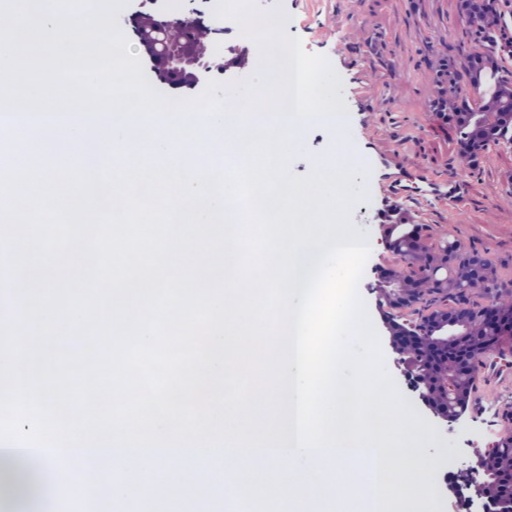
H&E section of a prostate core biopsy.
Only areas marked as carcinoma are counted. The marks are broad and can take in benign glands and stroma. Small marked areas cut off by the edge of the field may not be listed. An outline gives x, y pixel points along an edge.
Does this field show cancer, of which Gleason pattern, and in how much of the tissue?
Yes: prostatic adenocarcinoma, Gleason pattern 4.
Pattern 4 in about 45% of the tissue.
Pattern 4:
395,207 379,226 378,321 421,403 460,423 487,375 484,353 511,358 511,253 464,254 468,238 433,237 419,212
511,0 463,0 473,50 463,53 459,64 466,120 455,152 477,187 484,180 486,151 505,144 511,157
511,405 501,407 493,421 498,443 469,462 473,482 490,511 511,511